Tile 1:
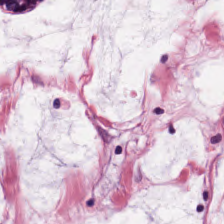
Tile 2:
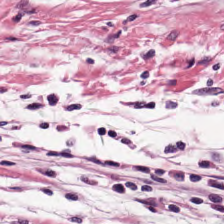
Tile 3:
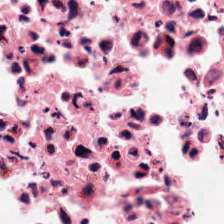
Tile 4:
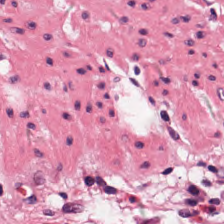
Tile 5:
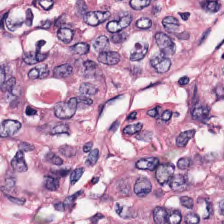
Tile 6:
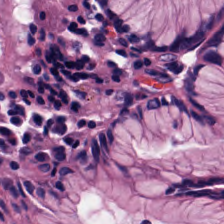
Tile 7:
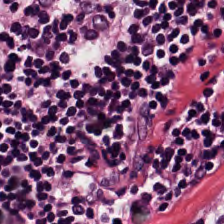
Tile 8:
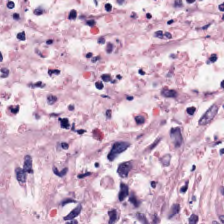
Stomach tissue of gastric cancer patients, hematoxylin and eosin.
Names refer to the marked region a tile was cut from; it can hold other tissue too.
Tile 1: mucus.
Tile 2: stroma.
Tile 3: debris.
Tile 4: muscle.
Tile 5: tumor epithelium.
Tile 6: normal mucosa.
Tile 7: lymphocyte aggregate.
Tile 8: debris.